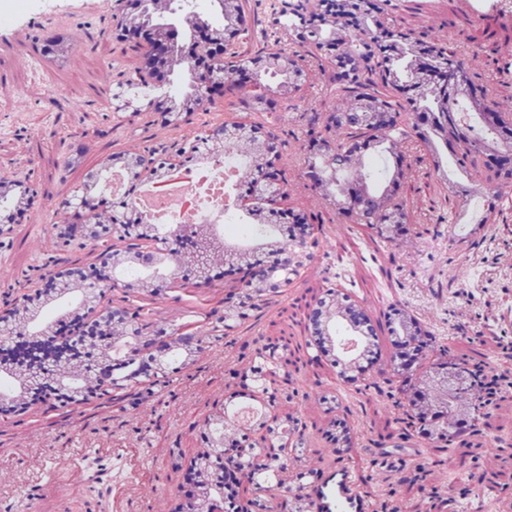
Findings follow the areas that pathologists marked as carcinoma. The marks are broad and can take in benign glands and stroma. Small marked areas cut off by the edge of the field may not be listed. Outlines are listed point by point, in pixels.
Prostate needle biopsy, H&E, 10×.
Diagnosis: adenocarcinoma
Gleason pattern 4: nearly all of the tissue
No cribriform glands.
Pattern 4:
0,134 0,460 97,466 141,511 511,511 511,27 143,0 97,104